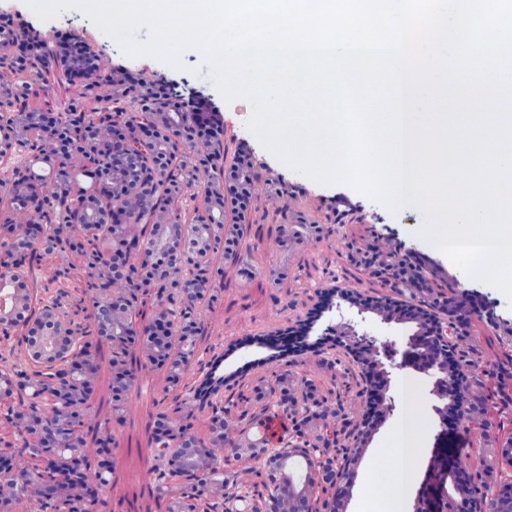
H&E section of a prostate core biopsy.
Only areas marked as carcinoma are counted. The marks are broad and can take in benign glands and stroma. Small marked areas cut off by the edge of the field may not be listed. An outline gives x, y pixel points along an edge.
Adenocarcinoma of the prostate, Gleason pattern 4 in about 80% of the tissue.
Pattern 4:
(1, 70) (0, 511) (352, 511) (395, 372) (435, 417) (409, 511) (511, 511) (511, 376) (277, 211) (98, 156)